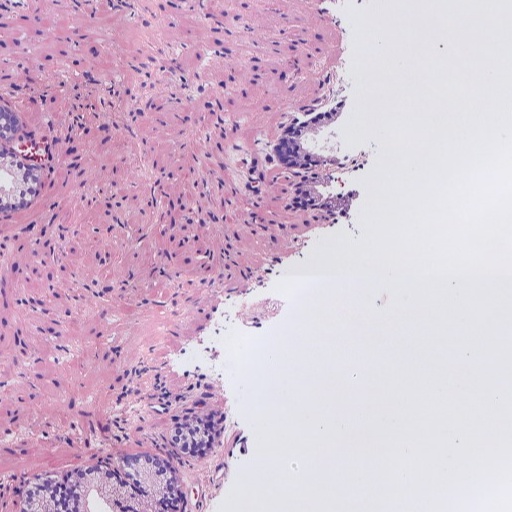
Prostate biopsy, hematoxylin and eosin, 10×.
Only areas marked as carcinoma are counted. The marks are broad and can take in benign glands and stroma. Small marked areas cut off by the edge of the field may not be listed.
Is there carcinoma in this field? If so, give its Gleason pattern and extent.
No carcinoma. Benign prostate.